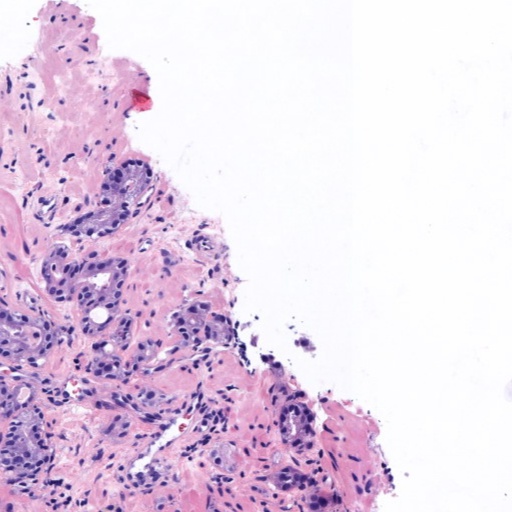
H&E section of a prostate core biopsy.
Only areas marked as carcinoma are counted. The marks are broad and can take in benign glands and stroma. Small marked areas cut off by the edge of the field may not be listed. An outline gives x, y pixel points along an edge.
Adenocarcinoma of the prostate, Gleason pattern 4 in about 70% of the tissue.
No cribriform glands.
Pattern 4:
(0, 249) (0, 511) (347, 511) (336, 405) (295, 373) (236, 372) (207, 251) (139, 157) (52, 226) (41, 276)